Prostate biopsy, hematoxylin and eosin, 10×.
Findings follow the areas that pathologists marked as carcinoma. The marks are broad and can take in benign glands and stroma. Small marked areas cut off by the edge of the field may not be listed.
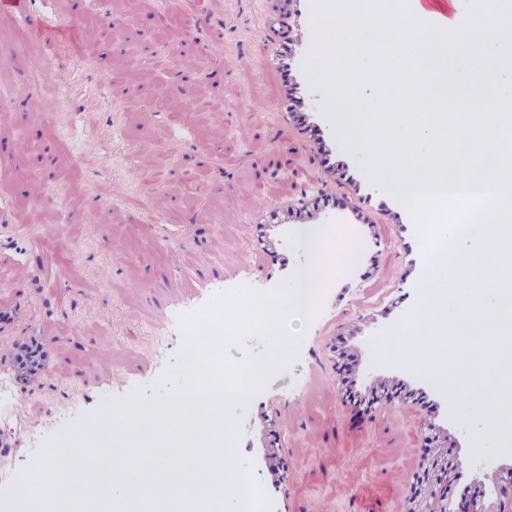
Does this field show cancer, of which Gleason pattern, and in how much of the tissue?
Yes: prostatic adenocarcinoma, Gleason pattern 4.
Pattern 4 in under 5% of the tissue.